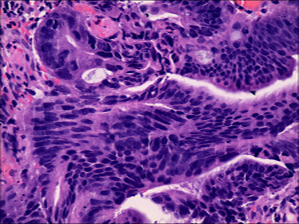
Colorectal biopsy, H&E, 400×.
The findings are those of adenocarcinoma.